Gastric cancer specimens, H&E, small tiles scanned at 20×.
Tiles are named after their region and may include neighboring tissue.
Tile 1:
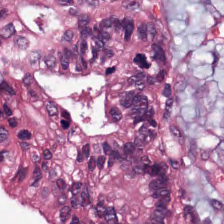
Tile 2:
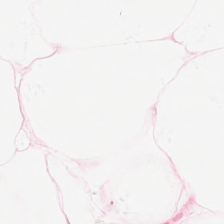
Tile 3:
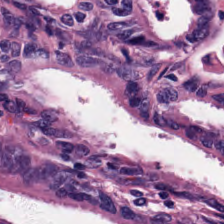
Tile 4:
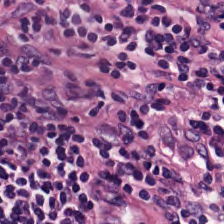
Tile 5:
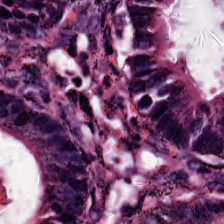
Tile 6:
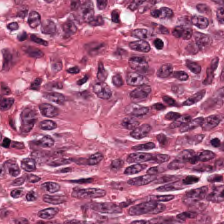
Tile 1: tumor epithelium.
Tile 2: adipose tissue.
Tile 3: tumor epithelium.
Tile 4: lymphocyte aggregate.
Tile 5: tumor epithelium.
Tile 6: tumor epithelium.